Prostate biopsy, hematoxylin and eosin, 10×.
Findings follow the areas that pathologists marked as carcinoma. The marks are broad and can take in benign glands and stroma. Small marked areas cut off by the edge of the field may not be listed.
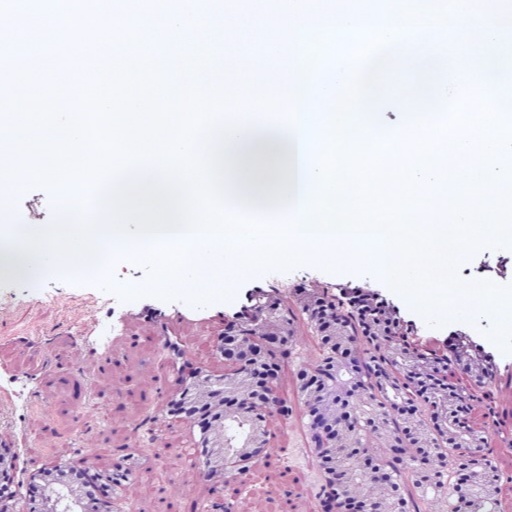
Adenocarcinoma of the prostate, Gleason pattern 4 in about 35% of the tissue.
Cribriform pattern: absent.